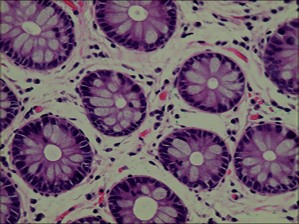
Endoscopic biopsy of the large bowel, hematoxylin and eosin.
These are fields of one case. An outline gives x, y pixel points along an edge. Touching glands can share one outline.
Glands in the picture above:
0,0 0,51 18,63 41,69 59,65 75,44 72,22 66,12 50,0
0,81 0,131 10,122 18,110 16,98
0,177 0,223 16,223 19,217 19,194 6,178
36,119 15,135 13,163 36,192 64,192 89,172 88,140 62,118
88,71 80,89 88,118 104,134 125,135 139,125 144,117 145,98 135,80 111,70
96,0 98,24 118,44 152,50 173,31 175,5 171,0
110,193 110,210 118,223 185,221 186,209 183,202 165,184 156,179 146,177 125,179
160,143 163,166 193,189 213,187 230,160 225,145 216,135 196,128 181,128
189,59 178,78 179,93 207,111 233,107 243,91 243,76 238,67 216,53 203,53
250,128 235,152 238,176 247,186 261,192 275,192 297,183 298,136 283,124 260,124
293,19 267,38 264,61 266,75 279,92 298,94 298,19
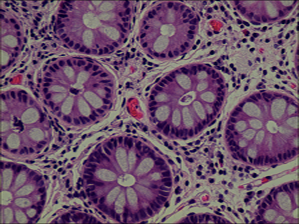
Glands in the picture above:
0,14 0,75 9,70 17,61 17,56 20,52 22,44 22,37 18,31 16,23 13,20 7,19
0,94 0,148 40,153 50,138 50,126 44,111 24,91
0,161 0,223 35,223 45,199 42,180 24,165
90,58 73,57 44,71 44,102 53,113 72,124 103,115 111,106 106,70
50,223 100,223 92,215 78,210 68,211
61,1 56,15 57,33 78,52 111,52 127,38 131,19 127,0
106,139 83,163 88,202 119,223 135,223 154,215 171,185 166,164 134,138
170,0 147,10 139,24 140,46 147,55 162,61 171,60 186,51 189,40 197,31 194,12
208,64 179,68 151,87 151,117 160,132 187,138 213,123 222,108 224,79
180,223 230,223 222,215 214,213 189,213
283,93 261,89 234,107 227,133 235,158 250,164 277,163 298,153 298,103
234,0 237,5 236,10 240,15 259,22 279,22 298,2 298,0
298,181 273,188 258,200 259,212 251,223 298,223
The tissue shows benign colorectal glands without dysplasia.